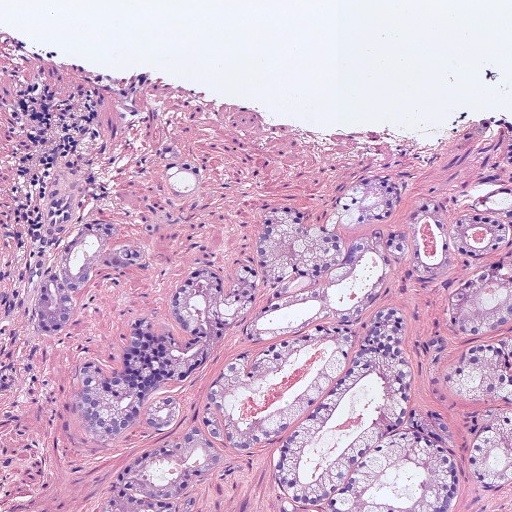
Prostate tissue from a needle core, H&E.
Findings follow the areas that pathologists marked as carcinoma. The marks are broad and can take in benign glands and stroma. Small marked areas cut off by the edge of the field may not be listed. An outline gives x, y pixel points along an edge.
Prostatic adenocarcinoma, Gleason pattern 3 in about 55% of the tissue.
Pattern 3:
(0, 187) (0, 301) (44, 347) (57, 347) (82, 315) (117, 239) (116, 224) (92, 215) (44, 227) (17, 211)
(511, 224) (448, 221) (420, 203) (367, 230) (403, 201) (381, 176) (351, 181) (317, 217) (287, 197) (237, 284) (216, 265) (181, 280) (203, 389) (146, 407) (92, 511) (472, 511) (503, 496)